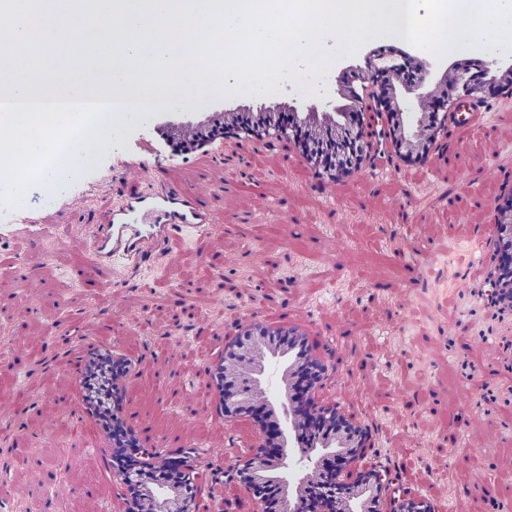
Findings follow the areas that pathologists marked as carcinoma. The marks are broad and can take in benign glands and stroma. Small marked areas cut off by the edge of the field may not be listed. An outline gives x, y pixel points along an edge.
Prostate tissue from a needle core, H&E.
Benign prostatic tissue; no carcinoma.